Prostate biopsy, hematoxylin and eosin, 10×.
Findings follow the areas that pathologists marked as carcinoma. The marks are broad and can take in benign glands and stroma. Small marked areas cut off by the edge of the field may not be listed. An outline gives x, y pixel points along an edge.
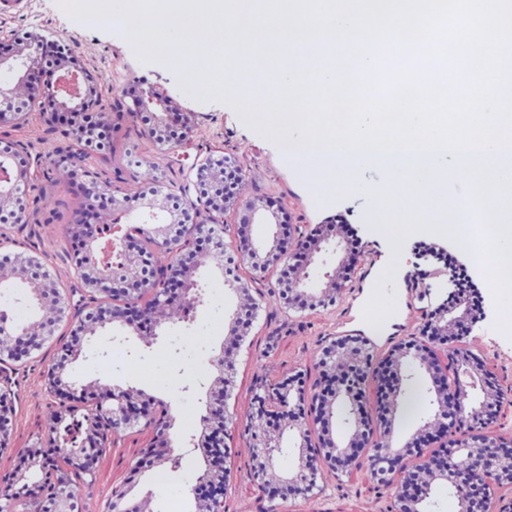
Adenocarcinoma, Gleason pattern 3 in about 75% of the tissue.
Pattern 3:
(0, 258) (0, 286) (20, 283) (35, 304) (23, 324) (0, 307) (0, 511) (156, 511) (145, 475) (176, 474) (188, 455) (175, 446) (173, 402) (97, 375) (69, 379) (68, 368) (89, 359) (86, 339) (98, 332) (112, 344) (128, 329) (149, 351) (162, 327) (192, 326) (206, 303) (203, 269) (217, 271) (232, 310) (204, 360) (210, 380) (186, 441) (199, 456) (192, 511) (422, 511) (435, 484) (452, 488) (455, 511) (492, 511) (511, 489) (511, 441) (499, 433) (511, 397) (483, 357) (447, 362) (414, 336) (377, 352) (352, 338) (306, 372) (274, 376) (308, 325) (340, 309) (365, 264) (362, 240) (329, 219) (294, 240) (285, 208) (269, 190) (247, 193) (228, 151) (200, 157) (184, 191) (140, 188) (120, 202) (90, 167) (62, 164) (62, 189) (84, 212) (73, 257) (86, 294) (77, 300) (50, 249)
(30, 34) (0, 39) (0, 69) (11, 75) (10, 84) (0, 84) (0, 246) (9, 231) (20, 233) (30, 226) (29, 156) (20, 139) (20, 127) (34, 112) (88, 155) (108, 155) (116, 144) (96, 122) (101, 89) (96, 92) (68, 50) (48, 46)